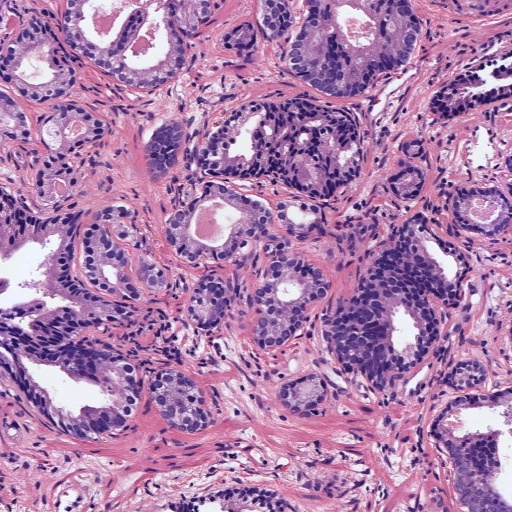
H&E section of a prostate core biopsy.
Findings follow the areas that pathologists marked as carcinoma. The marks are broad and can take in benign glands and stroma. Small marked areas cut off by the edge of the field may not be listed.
Adenocarcinoma of the prostate, Gleason pattern 4 in about 10% of the tissue.
Cribriform pattern: absent.